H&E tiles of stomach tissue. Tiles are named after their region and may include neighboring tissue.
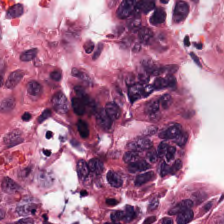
Tissue type: tumor epithelium.
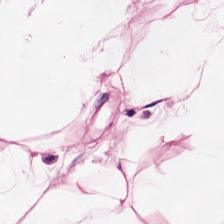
Tissue type: adipose tissue.
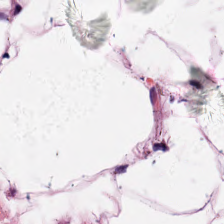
Tissue type: adipose tissue.
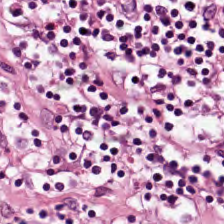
Tissue type: lymphocyte aggregate.
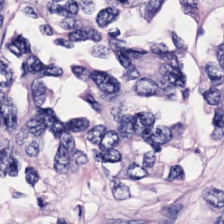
Tissue type: tumor epithelium.
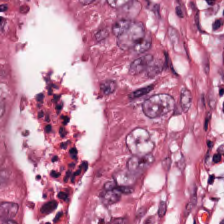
Tissue type: tumor epithelium.